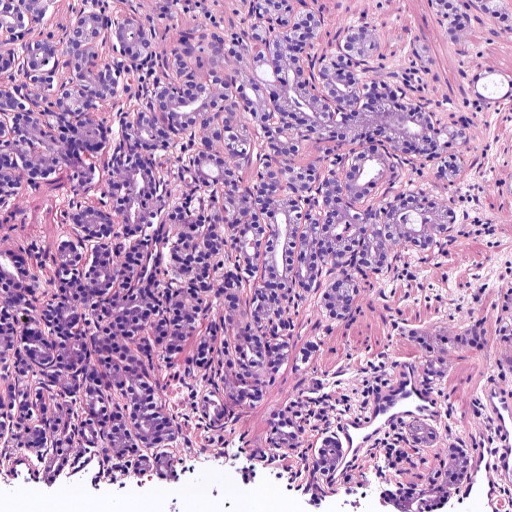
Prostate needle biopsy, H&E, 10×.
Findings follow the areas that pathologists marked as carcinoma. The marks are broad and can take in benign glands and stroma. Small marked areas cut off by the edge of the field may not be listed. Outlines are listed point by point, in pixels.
Prostatic adenocarcinoma, Gleason pattern 4 in about 70% of the tissue.
No cribriform glands.
Pattern 4:
0,465 228,430 272,379 279,290 338,338 394,246 447,231 469,123 511,103 496,63 446,73 432,51 465,53 476,16 511,12 244,0 241,84 160,81 150,26 96,4 0,0